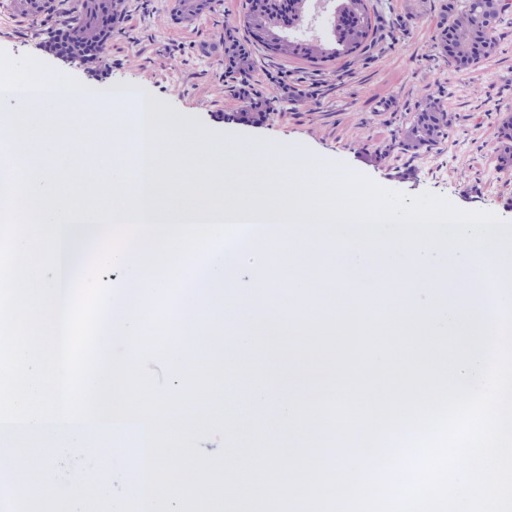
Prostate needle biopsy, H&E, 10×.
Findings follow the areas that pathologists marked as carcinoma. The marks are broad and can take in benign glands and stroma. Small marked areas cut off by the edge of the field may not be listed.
Diagnosis: adenocarcinoma of the prostate
Gleason pattern 3: about 45% of the tissue